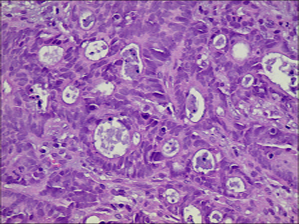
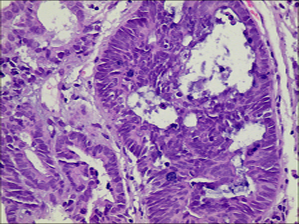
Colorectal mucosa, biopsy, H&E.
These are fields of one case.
Diagnosis: colorectal adenocarcinoma.